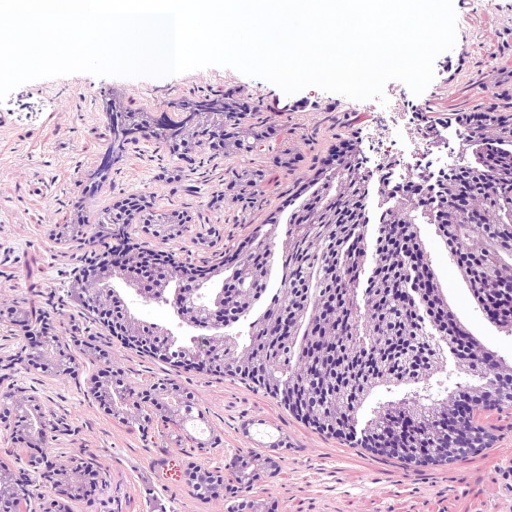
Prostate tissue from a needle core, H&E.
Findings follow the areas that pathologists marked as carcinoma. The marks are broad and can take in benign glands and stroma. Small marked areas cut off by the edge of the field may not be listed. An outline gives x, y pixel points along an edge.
Adenocarcinoma of the prostate, Gleason pattern 4 in about 20% of the tissue.
Pattern 4:
(0, 278) (0, 511) (109, 511) (105, 474) (121, 446) (204, 507) (268, 499) (291, 482) (288, 460) (228, 435) (213, 387) (120, 367) (59, 291)